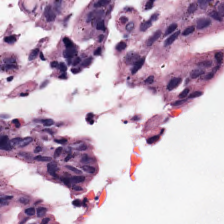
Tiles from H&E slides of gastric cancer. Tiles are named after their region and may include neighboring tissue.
Region of tumor epithelium.
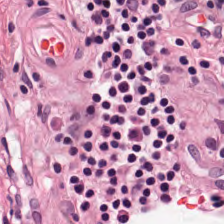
Region of lymphocyte aggregate.
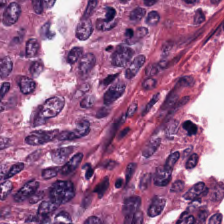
Region of tumor epithelium.
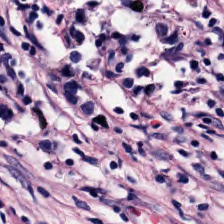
Region of stroma.